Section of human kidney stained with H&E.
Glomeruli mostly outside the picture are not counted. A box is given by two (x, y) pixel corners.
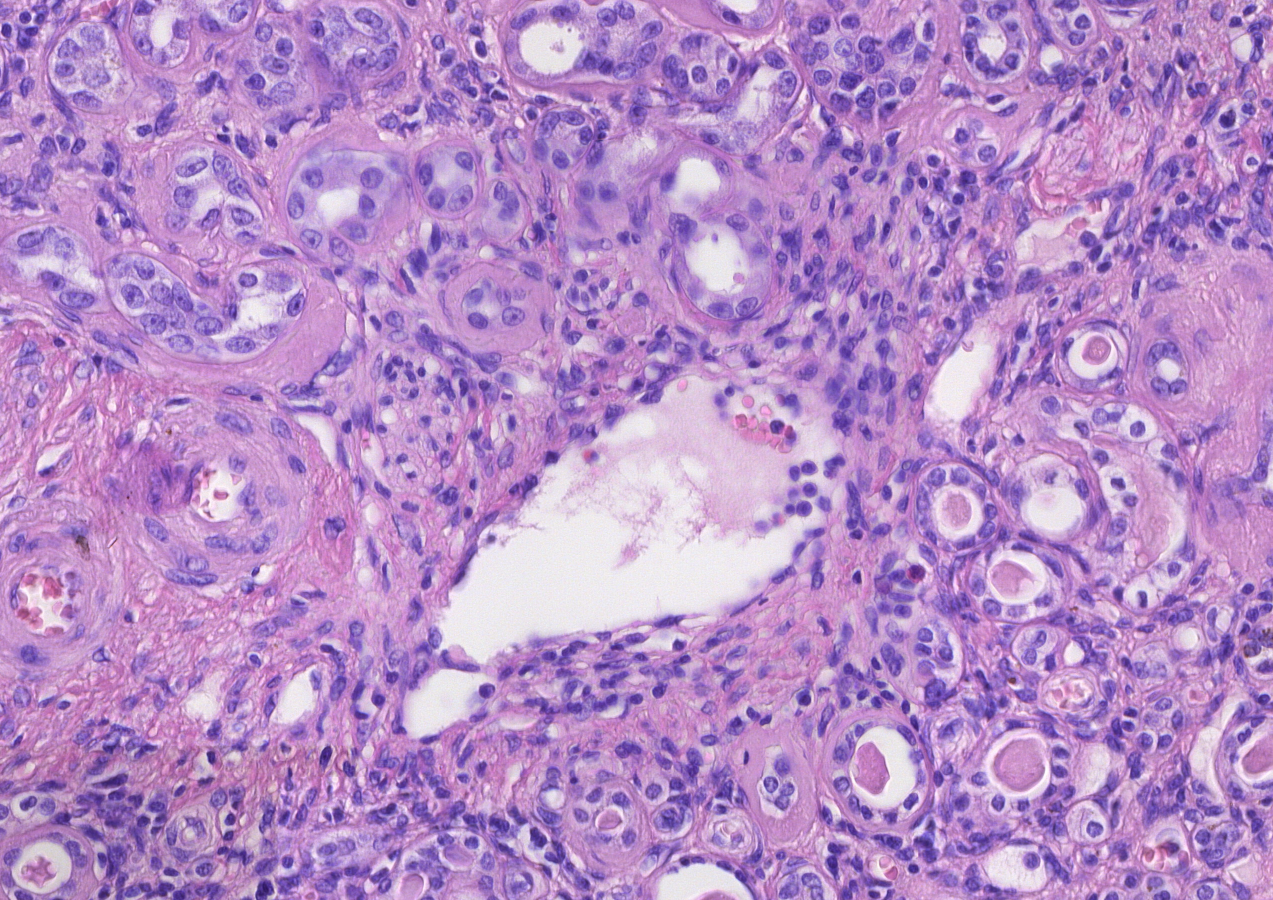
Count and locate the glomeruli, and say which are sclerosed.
This field holds no glomerulus.